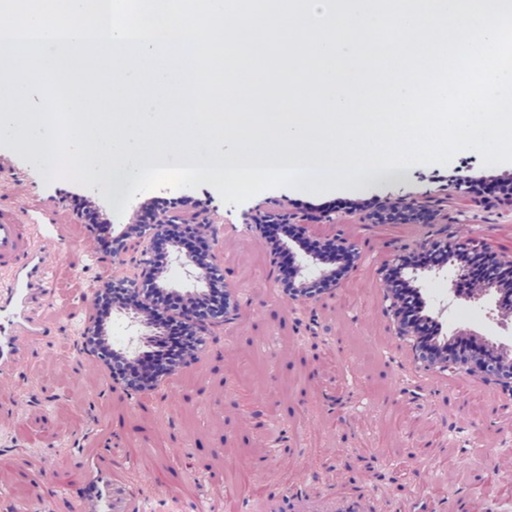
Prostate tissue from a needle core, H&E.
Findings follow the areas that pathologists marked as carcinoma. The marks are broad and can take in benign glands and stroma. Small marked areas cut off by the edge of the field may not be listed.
No carcinoma. Benign prostate.